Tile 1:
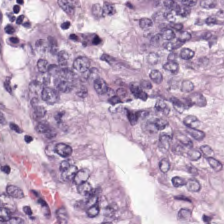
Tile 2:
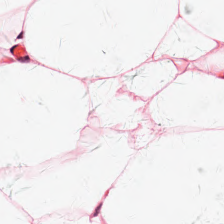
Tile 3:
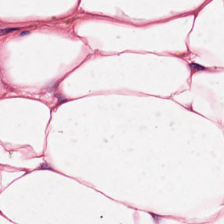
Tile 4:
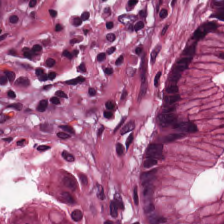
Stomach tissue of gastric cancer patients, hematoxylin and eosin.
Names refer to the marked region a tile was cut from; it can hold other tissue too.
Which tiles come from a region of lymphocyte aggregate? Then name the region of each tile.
None of them.
Tile 1: tumor epithelium.
Tile 2: adipose tissue.
Tile 3: adipose tissue.
Tile 4: normal mucosa.